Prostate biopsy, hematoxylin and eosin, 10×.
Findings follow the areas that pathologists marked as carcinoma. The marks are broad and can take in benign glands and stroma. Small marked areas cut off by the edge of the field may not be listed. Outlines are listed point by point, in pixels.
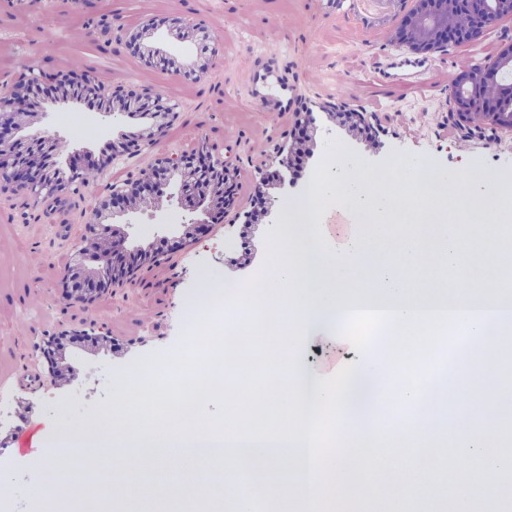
Adenocarcinoma, Gleason pattern 3 in about 5% of the tissue.
Pattern 3:
(298, 0) (348, 11) (365, 27) (374, 54) (395, 66) (511, 44) (511, 0)